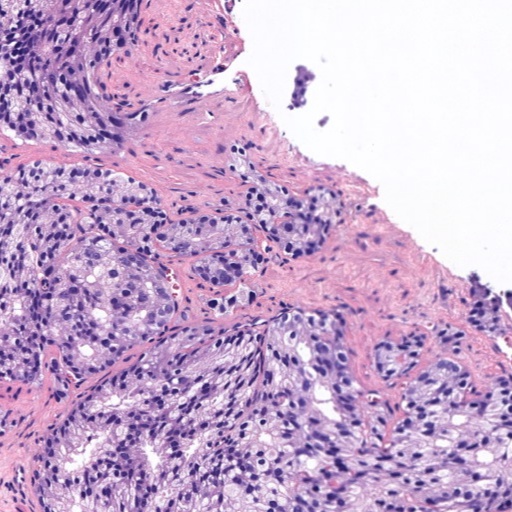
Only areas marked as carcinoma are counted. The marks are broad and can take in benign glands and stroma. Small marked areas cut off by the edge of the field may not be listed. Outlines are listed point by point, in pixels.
Prostate biopsy, hematoxylin and eosin, 10×.
Diagnosis: prostatic adenocarcinoma
Gleason pattern 4: about 65% of the tissue
Pattern 4:
0,180 0,381 37,388 49,344 75,381 144,348 42,428 39,511 511,511 511,360 480,399 434,364 397,404 355,376 344,310 275,302 252,326 172,327 171,266 197,257 195,276 222,288 263,272 258,236 283,259 315,255 332,191 287,193 236,140 223,157 247,190 240,217 172,210 137,175 55,157
0,0 0,130 46,150 123,157 131,134 155,115 114,111 95,77 113,57 135,51 152,0